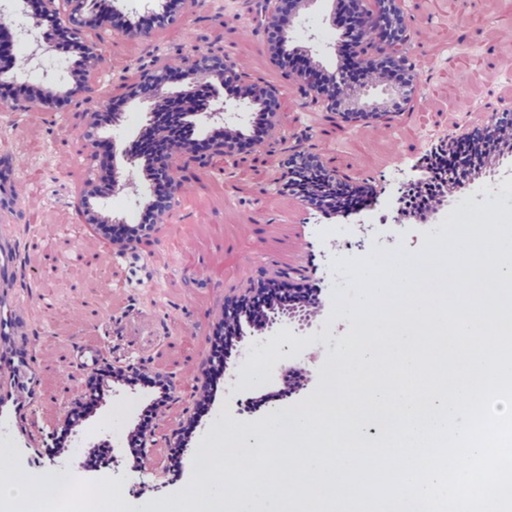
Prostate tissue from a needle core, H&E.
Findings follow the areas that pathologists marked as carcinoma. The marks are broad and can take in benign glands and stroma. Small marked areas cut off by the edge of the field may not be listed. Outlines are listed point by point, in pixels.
No carcinoma. Benign prostate.